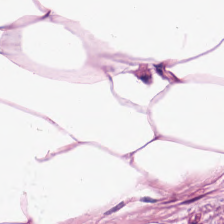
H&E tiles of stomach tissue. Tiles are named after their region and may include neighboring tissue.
Region of adipose tissue.
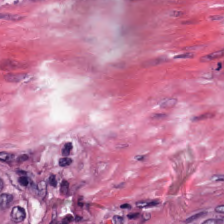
Region of muscle.
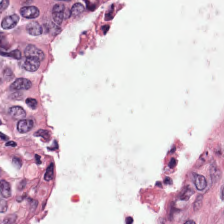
Region of tumor epithelium.
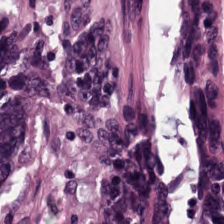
Region of tumor epithelium.